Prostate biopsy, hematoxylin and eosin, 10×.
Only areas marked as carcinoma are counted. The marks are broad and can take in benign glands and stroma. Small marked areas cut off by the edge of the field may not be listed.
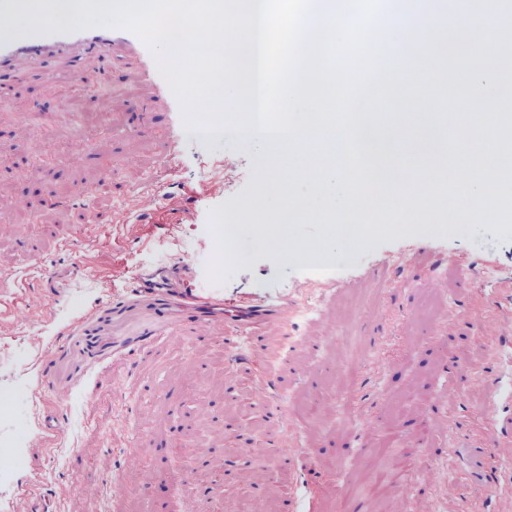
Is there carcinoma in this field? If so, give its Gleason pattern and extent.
No carcinoma. Benign prostate.